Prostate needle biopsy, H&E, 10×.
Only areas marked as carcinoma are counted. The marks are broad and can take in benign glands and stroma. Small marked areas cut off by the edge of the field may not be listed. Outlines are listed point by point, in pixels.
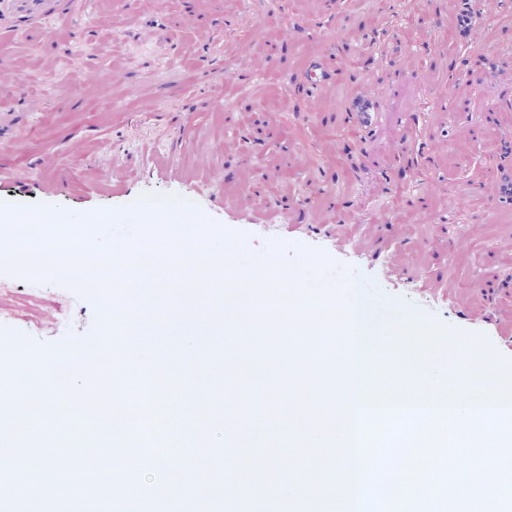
No carcinoma. Benign prostate.